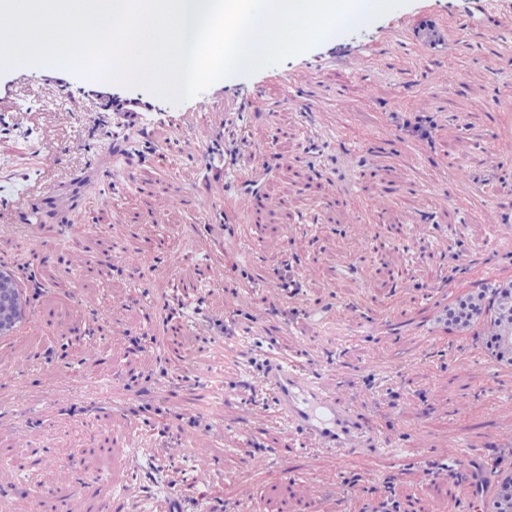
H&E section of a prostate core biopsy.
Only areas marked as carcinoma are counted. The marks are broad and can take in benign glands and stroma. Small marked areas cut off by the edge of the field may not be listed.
Adenocarcinoma of the prostate, Gleason pattern 4 in under 5% of the tissue.